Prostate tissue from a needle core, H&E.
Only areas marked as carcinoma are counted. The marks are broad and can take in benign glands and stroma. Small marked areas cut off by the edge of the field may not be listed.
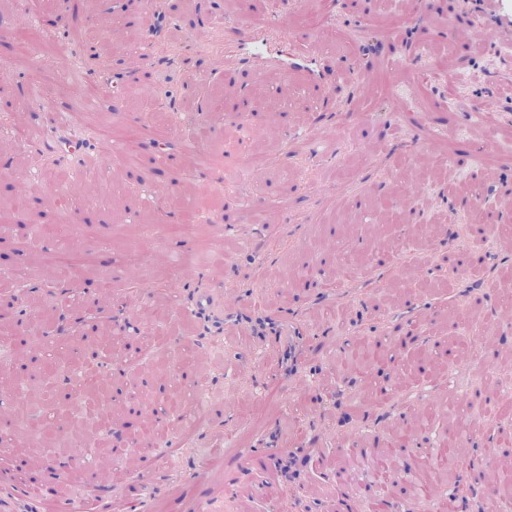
No carcinoma. Benign prostate.